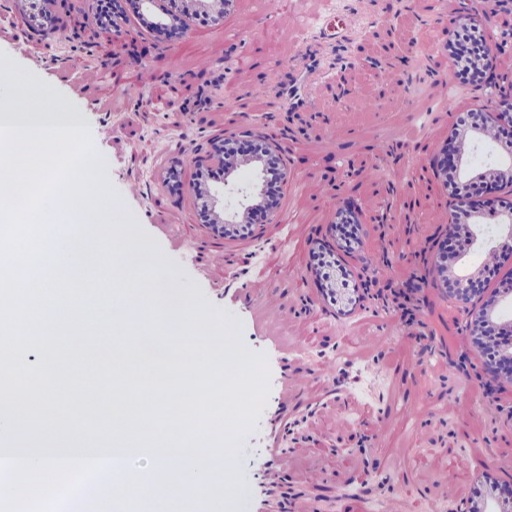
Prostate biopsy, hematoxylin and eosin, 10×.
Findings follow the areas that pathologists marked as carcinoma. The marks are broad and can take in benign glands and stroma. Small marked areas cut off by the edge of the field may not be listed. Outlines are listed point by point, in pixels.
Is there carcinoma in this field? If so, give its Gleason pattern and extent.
Benign prostatic tissue; no carcinoma.